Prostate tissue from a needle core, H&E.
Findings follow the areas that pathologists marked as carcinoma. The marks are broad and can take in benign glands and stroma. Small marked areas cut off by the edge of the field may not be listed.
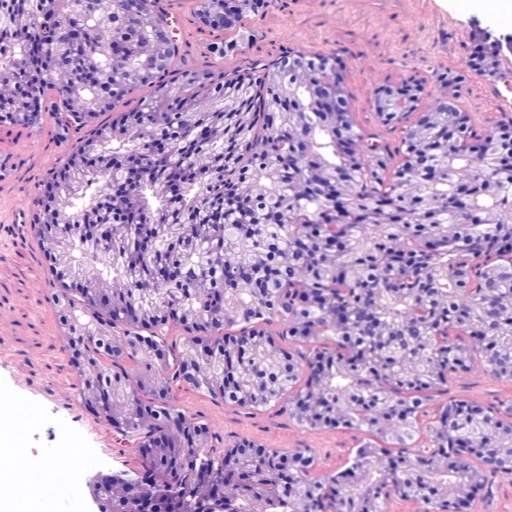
Diagnosis: prostatic adenocarcinoma
Gleason pattern 4: about 75% of the tissue
Cribriform pattern: absent.